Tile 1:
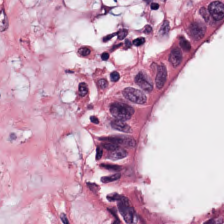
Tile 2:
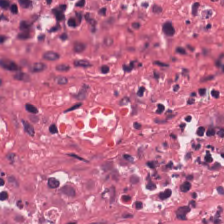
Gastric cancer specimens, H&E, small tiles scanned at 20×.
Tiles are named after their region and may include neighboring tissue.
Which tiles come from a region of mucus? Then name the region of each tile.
None of them.
Tile 1: tumor epithelium.
Tile 2: debris.